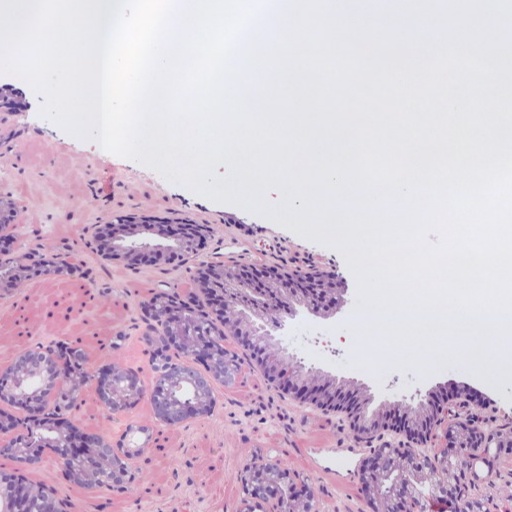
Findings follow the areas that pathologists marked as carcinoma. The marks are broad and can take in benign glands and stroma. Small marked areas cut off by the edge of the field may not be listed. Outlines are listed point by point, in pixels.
H&E section of a prostate core biopsy.
Prostatic adenocarcinoma, Gleason pattern 3 in about 25% and pattern 4 in about 20% of the tissue.
Pattern 3:
(223, 408) (213, 387) (189, 368) (144, 378) (136, 375) (132, 360) (142, 326) (131, 313) (122, 361) (108, 366) (101, 376) (97, 400) (111, 413) (142, 407) (146, 414) (136, 415) (128, 427) (113, 430) (104, 442) (92, 439) (80, 421) (82, 401) (94, 377) (91, 352) (57, 339) (40, 341) (0, 363) (5, 400) (0, 400) (0, 435) (4, 436) (0, 457) (27, 465) (41, 452) (61, 452) (60, 483) (72, 495) (126, 493) (135, 482) (135, 470) (127, 458) (148, 453) (156, 430) (192, 428) (213, 420)
(217, 230) (208, 224) (167, 218) (152, 210) (107, 219) (94, 225) (75, 254) (29, 247) (1, 261) (0, 299) (24, 288) (61, 279) (96, 280) (103, 262) (131, 283) (131, 307) (135, 307) (145, 282) (175, 276) (212, 261) (219, 249)
Pattern 4:
(0, 467) (0, 511) (79, 511) (56, 485)
(150, 288) (144, 295) (140, 312) (142, 321) (149, 329) (148, 362) (151, 368) (175, 371) (184, 364) (195, 365) (223, 389) (240, 392) (246, 397) (248, 392) (241, 382) (243, 369) (240, 363) (241, 359) (243, 362) (246, 360) (203, 311) (196, 294) (174, 281) (163, 281)
(258, 415) (266, 453) (253, 464) (234, 467) (228, 481) (228, 510) (306, 511) (306, 503) (315, 499) (316, 489) (309, 478) (293, 470) (281, 457) (271, 427) (264, 416)
(511, 423) (496, 413) (447, 424) (424, 449) (368, 450) (357, 477) (363, 510) (511, 511)